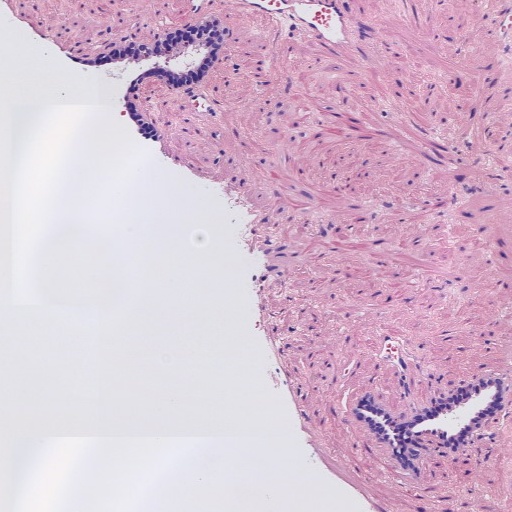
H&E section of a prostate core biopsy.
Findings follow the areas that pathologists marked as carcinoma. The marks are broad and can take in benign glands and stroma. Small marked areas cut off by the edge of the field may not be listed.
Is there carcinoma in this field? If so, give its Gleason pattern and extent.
Benign prostatic tissue; no carcinoma.